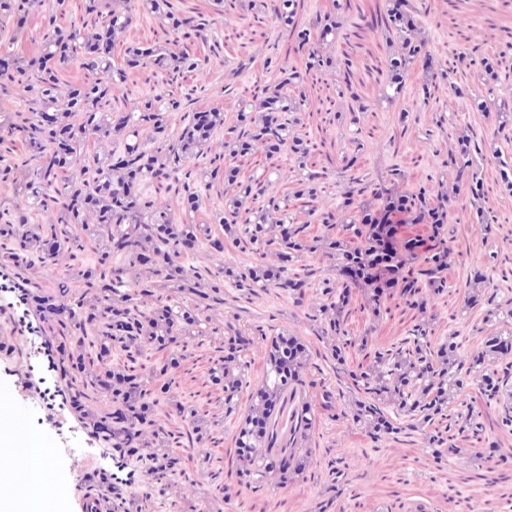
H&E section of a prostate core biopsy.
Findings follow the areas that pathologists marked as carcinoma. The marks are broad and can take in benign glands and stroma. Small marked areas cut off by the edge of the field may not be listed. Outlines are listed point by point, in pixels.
Prostatic adenocarcinoma, Gleason pattern 5 in nearly all of the tissue.
Pattern 5:
0,0 0,377 42,403 75,511 511,511 511,0